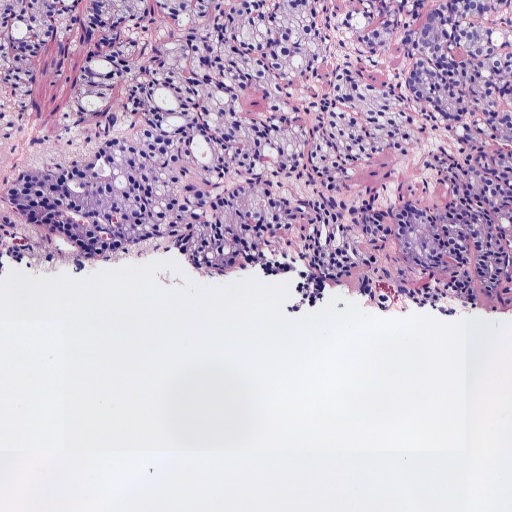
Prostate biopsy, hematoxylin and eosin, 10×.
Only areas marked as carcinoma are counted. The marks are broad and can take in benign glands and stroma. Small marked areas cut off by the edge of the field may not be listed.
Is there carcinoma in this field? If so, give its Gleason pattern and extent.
Yes: adenocarcinoma of the prostate, Gleason pattern 4.
Pattern 4 in nearly all of the tissue.